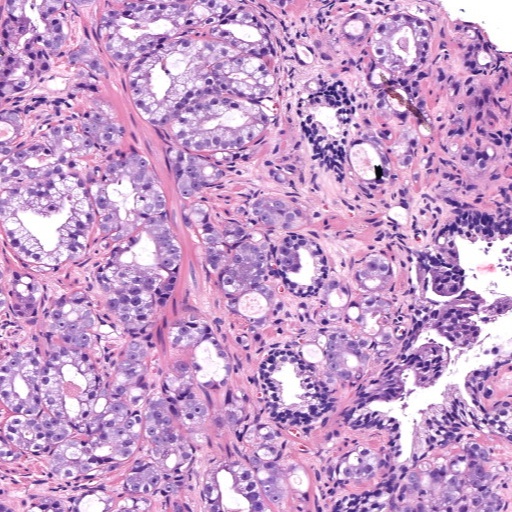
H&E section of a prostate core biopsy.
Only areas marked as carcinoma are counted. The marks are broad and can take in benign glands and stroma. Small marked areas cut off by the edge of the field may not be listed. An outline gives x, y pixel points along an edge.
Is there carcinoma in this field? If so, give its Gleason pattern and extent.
Yes: prostatic adenocarcinoma, Gleason pattern 4.
Pattern 4 in about 40% of the tissue.
No cribriform glands.
Pattern 4:
(0, 245) (0, 462) (20, 468) (25, 447) (57, 486) (22, 511) (334, 511) (381, 475) (386, 435) (354, 438) (335, 409) (289, 434) (253, 399) (258, 362) (296, 325) (273, 267) (298, 227) (282, 191) (253, 200) (212, 159) (172, 151) (158, 184) (176, 215) (119, 234) (91, 290)
(108, 0) (0, 0) (0, 172) (9, 168) (17, 136) (108, 97)
(495, 454) (467, 442) (438, 451) (407, 475) (392, 511) (504, 511) (504, 499) (491, 482)